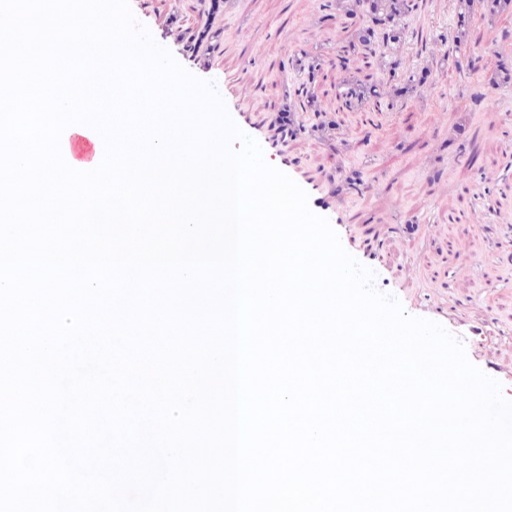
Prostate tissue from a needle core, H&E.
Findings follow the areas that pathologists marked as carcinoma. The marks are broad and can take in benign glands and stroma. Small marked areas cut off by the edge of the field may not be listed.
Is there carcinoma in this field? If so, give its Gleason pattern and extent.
Yes: adenocarcinoma, Gleason pattern 5.
Pattern 5 in about 70% of the tissue.